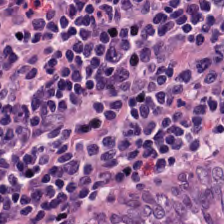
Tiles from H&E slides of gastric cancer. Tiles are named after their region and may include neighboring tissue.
Lymphocyte aggregate.
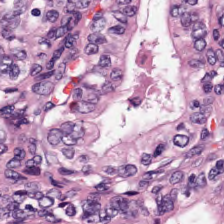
Tumor epithelium.
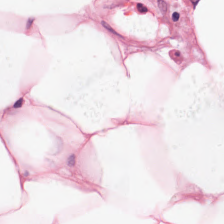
Adipose tissue.
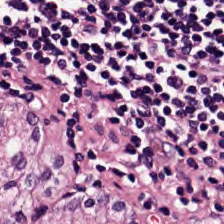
Lymphocyte aggregate.
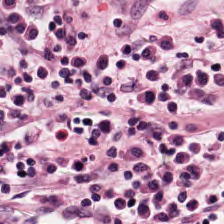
Lymphocyte aggregate.
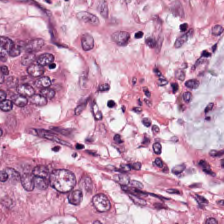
Tumor epithelium.
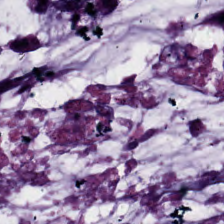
Mucus.
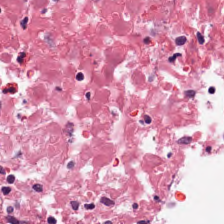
Debris.